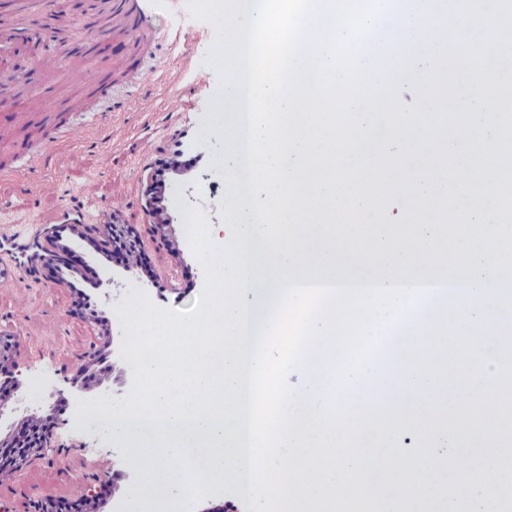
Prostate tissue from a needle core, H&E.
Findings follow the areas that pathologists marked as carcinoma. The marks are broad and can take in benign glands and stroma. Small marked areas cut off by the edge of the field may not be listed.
Benign prostatic tissue; no carcinoma.